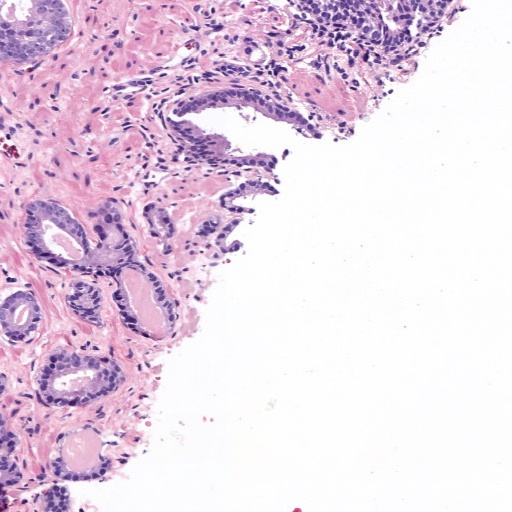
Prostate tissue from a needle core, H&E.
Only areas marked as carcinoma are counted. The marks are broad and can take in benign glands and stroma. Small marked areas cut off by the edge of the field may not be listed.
Prostatic adenocarcinoma, Gleason pattern 3 in under 5% of the tissue.